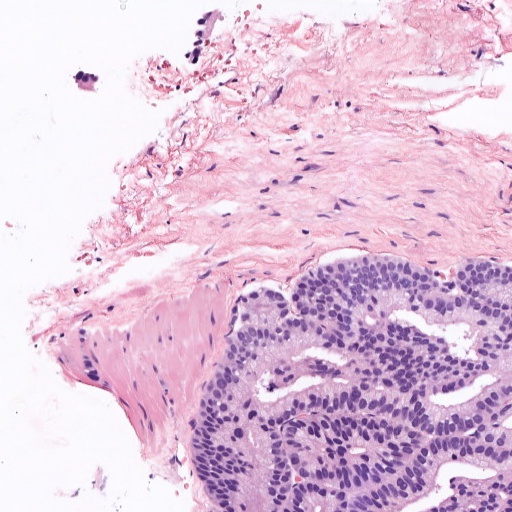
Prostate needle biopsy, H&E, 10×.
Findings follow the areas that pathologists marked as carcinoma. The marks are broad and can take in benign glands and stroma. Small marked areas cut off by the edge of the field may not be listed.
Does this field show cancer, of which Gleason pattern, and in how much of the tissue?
Yes: prostatic adenocarcinoma, Gleason pattern 4.
Pattern 4 in about 40% of the tissue.
There is a cribriform component.